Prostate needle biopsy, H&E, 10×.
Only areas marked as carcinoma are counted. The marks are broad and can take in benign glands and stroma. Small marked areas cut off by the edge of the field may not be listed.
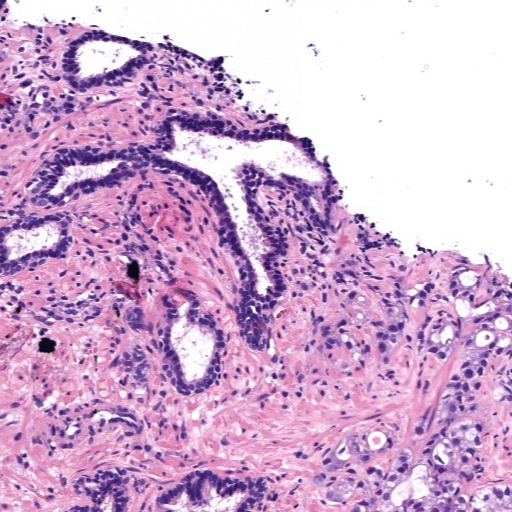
Prostatic adenocarcinoma, Gleason pattern 4 in about 15% of the tissue.